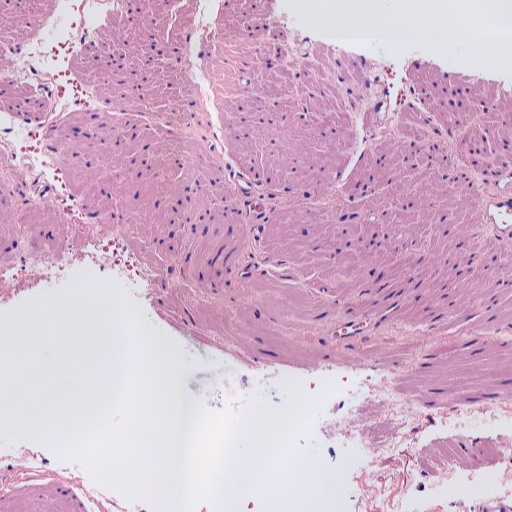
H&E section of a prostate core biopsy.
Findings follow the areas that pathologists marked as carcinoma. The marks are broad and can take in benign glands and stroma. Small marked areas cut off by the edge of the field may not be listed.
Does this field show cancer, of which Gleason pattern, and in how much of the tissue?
No carcinoma. Benign prostate.